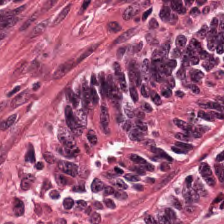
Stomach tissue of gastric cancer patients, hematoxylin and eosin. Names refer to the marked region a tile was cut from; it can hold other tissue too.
Region of tumor epithelium.
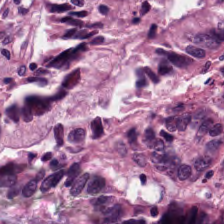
Region of tumor epithelium.
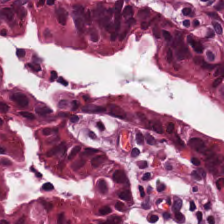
Region of tumor epithelium.
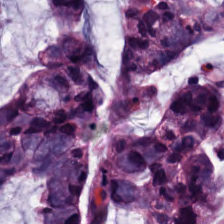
Region of tumor epithelium.
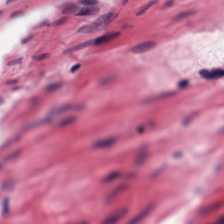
Region of muscle.
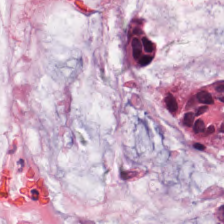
Region of mucus.